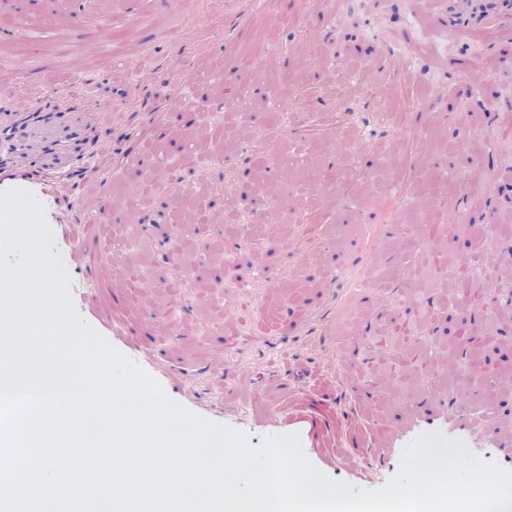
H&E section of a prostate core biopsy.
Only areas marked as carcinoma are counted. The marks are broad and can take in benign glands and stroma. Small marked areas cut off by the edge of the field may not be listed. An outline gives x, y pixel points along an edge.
Benign prostatic tissue; no carcinoma.